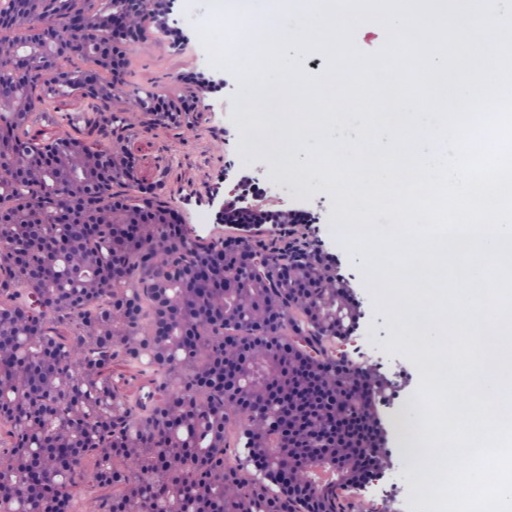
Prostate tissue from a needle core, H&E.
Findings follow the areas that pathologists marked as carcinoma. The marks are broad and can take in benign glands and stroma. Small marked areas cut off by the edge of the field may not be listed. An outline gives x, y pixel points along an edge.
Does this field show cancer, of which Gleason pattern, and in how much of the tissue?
Yes: adenocarcinoma of the prostate, Gleason pattern 4.
Pattern 4 in nearly all of the tissue.
No cribriform glands.
Pattern 4:
0,0 0,511 379,511 360,493 388,437 337,273 272,207 209,245 179,207 221,129 201,62 165,60 168,10